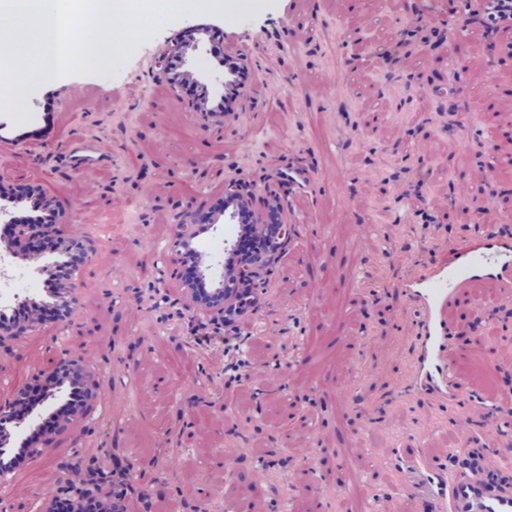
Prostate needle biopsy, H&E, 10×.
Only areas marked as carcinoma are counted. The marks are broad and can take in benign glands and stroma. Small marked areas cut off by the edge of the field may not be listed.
Benign prostatic tissue; no carcinoma.